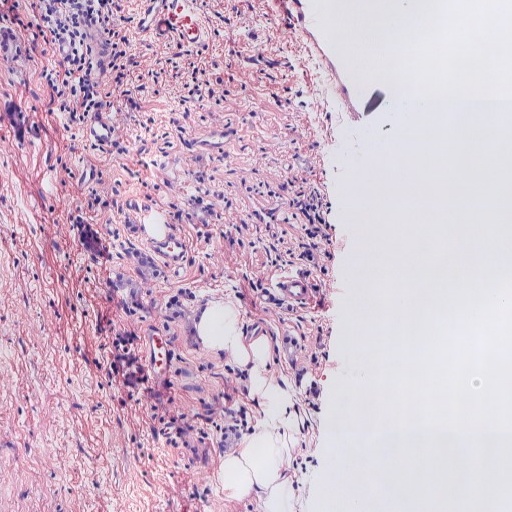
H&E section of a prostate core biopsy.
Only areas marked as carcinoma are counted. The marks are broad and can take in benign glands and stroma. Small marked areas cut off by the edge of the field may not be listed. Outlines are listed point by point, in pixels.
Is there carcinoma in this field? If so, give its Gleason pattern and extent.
Yes: adenocarcinoma of the prostate, Gleason pattern 5.
Pattern 5 in about 35% of the tissue.
Pattern 5:
(0, 0) (0, 58) (6, 86) (1, 106) (3, 138) (12, 157) (21, 158) (27, 140) (35, 141) (43, 135) (43, 126) (36, 117) (43, 108) (35, 87) (31, 88) (25, 65) (36, 61) (43, 34) (34, 22) (25, 19) (21, 24) (12, 17) (12, 0)
(110, 0) (112, 13) (118, 18) (111, 32) (101, 39) (93, 63) (91, 59) (84, 65) (81, 55) (61, 37) (56, 39) (61, 50) (54, 62) (43, 70) (37, 68) (43, 86) (53, 98) (54, 109) (68, 117) (63, 132) (67, 150) (82, 162) (75, 186) (81, 197) (89, 198) (93, 218) (86, 211) (74, 215) (72, 224) (84, 252) (104, 266) (101, 282) (92, 288) (79, 285) (73, 297) (91, 319) (95, 319) (95, 303) (105, 299) (116, 306) (123, 319) (131, 319) (125, 329) (114, 329) (110, 334) (112, 348) (106, 359) (109, 376) (122, 382) (135, 398) (138, 391) (143, 394) (150, 413) (151, 439) (157, 439) (162, 422) (171, 425) (174, 440) (198, 471) (206, 472) (216, 458) (228, 460) (258, 431) (264, 416) (249, 392) (242, 367) (228, 353) (213, 352) (202, 334) (209, 298) (199, 301) (190, 312) (185, 308) (193, 294) (182, 284) (172, 284) (156, 265) (143, 220) (151, 211) (163, 210) (175, 222) (188, 225) (196, 242) (193, 253) (222, 240) (228, 247) (248, 254) (241, 275) (273, 315) (282, 348) (273, 383) (279, 392) (287, 394) (284, 375) (292, 378) (300, 435) (306, 436) (311, 417) (320, 411) (331, 333) (323, 322) (315, 326) (308, 366) (301, 369) (296, 333) (281, 316) (293, 316) (297, 310) (285, 293) (276, 289) (276, 283) (286, 276) (299, 277) (312, 299) (323, 295) (332, 269) (325, 193) (319, 188) (294, 190) (288, 194) (289, 202) (264, 204) (249, 212) (240, 225) (233, 224) (229, 195) (209, 185) (204, 152) (187, 150) (169, 140) (151, 142) (144, 134) (129, 149) (119, 139) (127, 118) (135, 115) (139, 107) (129, 86) (129, 73) (124, 69) (108, 86) (106, 81) (112, 69) (123, 61) (127, 46) (124, 32) (133, 12) (122, 0)